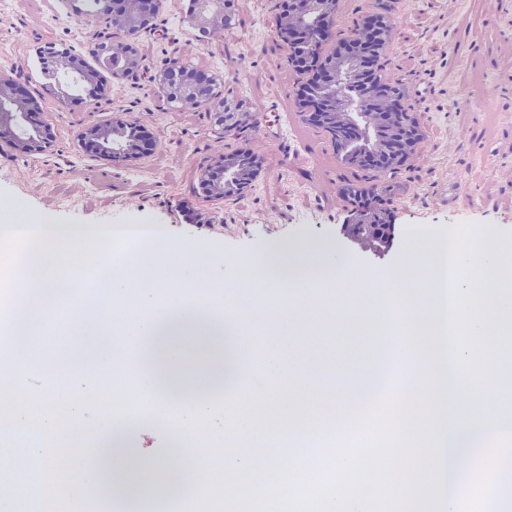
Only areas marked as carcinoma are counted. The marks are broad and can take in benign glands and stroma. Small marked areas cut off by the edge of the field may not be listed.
H&E section of a prostate core biopsy.
Adenocarcinoma, Gleason pattern 3 in about 55% of the tissue.